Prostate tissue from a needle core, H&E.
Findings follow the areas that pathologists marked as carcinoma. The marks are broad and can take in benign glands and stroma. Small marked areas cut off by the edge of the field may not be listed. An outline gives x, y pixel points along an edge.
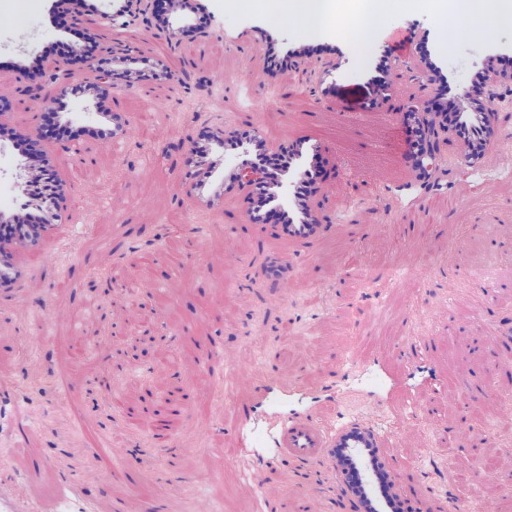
No carcinoma. Benign prostate.